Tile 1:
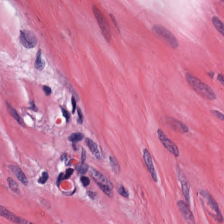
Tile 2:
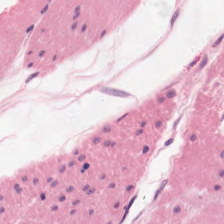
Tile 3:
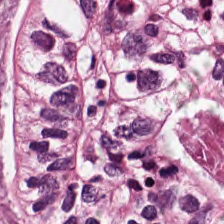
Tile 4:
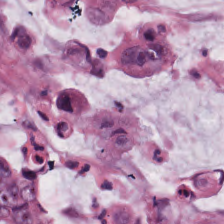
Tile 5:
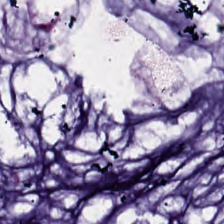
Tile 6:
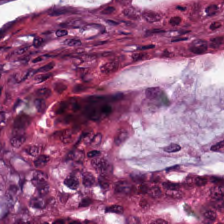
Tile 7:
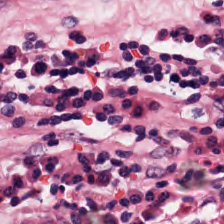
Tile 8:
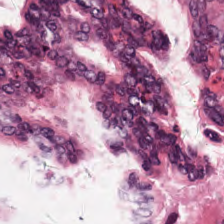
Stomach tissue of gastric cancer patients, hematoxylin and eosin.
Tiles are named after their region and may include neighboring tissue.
Tile 1: smooth muscle.
Tile 2: smooth muscle.
Tile 3: tumor epithelium.
Tile 4: tumor epithelium.
Tile 5: mucin.
Tile 6: tumor epithelium.
Tile 7: lymphocyte aggregate.
Tile 8: tumor epithelium.